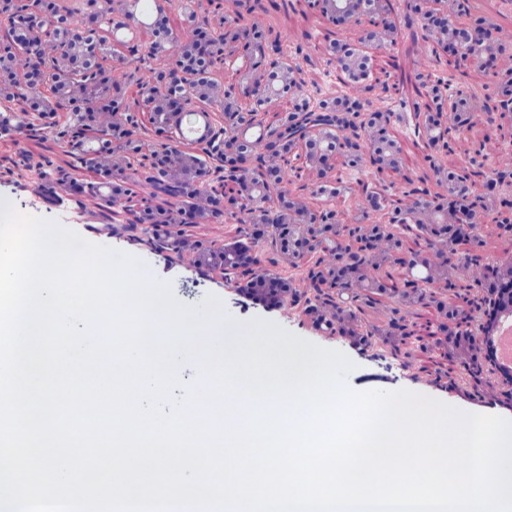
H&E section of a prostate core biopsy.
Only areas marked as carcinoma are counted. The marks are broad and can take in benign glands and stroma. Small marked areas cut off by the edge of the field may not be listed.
Diagnosis: adenocarcinoma of the prostate
Gleason pattern 4: about 85% of the tissue